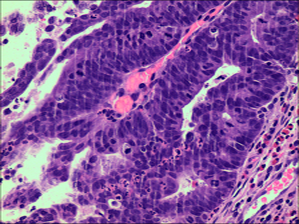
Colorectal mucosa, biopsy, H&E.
This is colorectal adenocarcinoma.